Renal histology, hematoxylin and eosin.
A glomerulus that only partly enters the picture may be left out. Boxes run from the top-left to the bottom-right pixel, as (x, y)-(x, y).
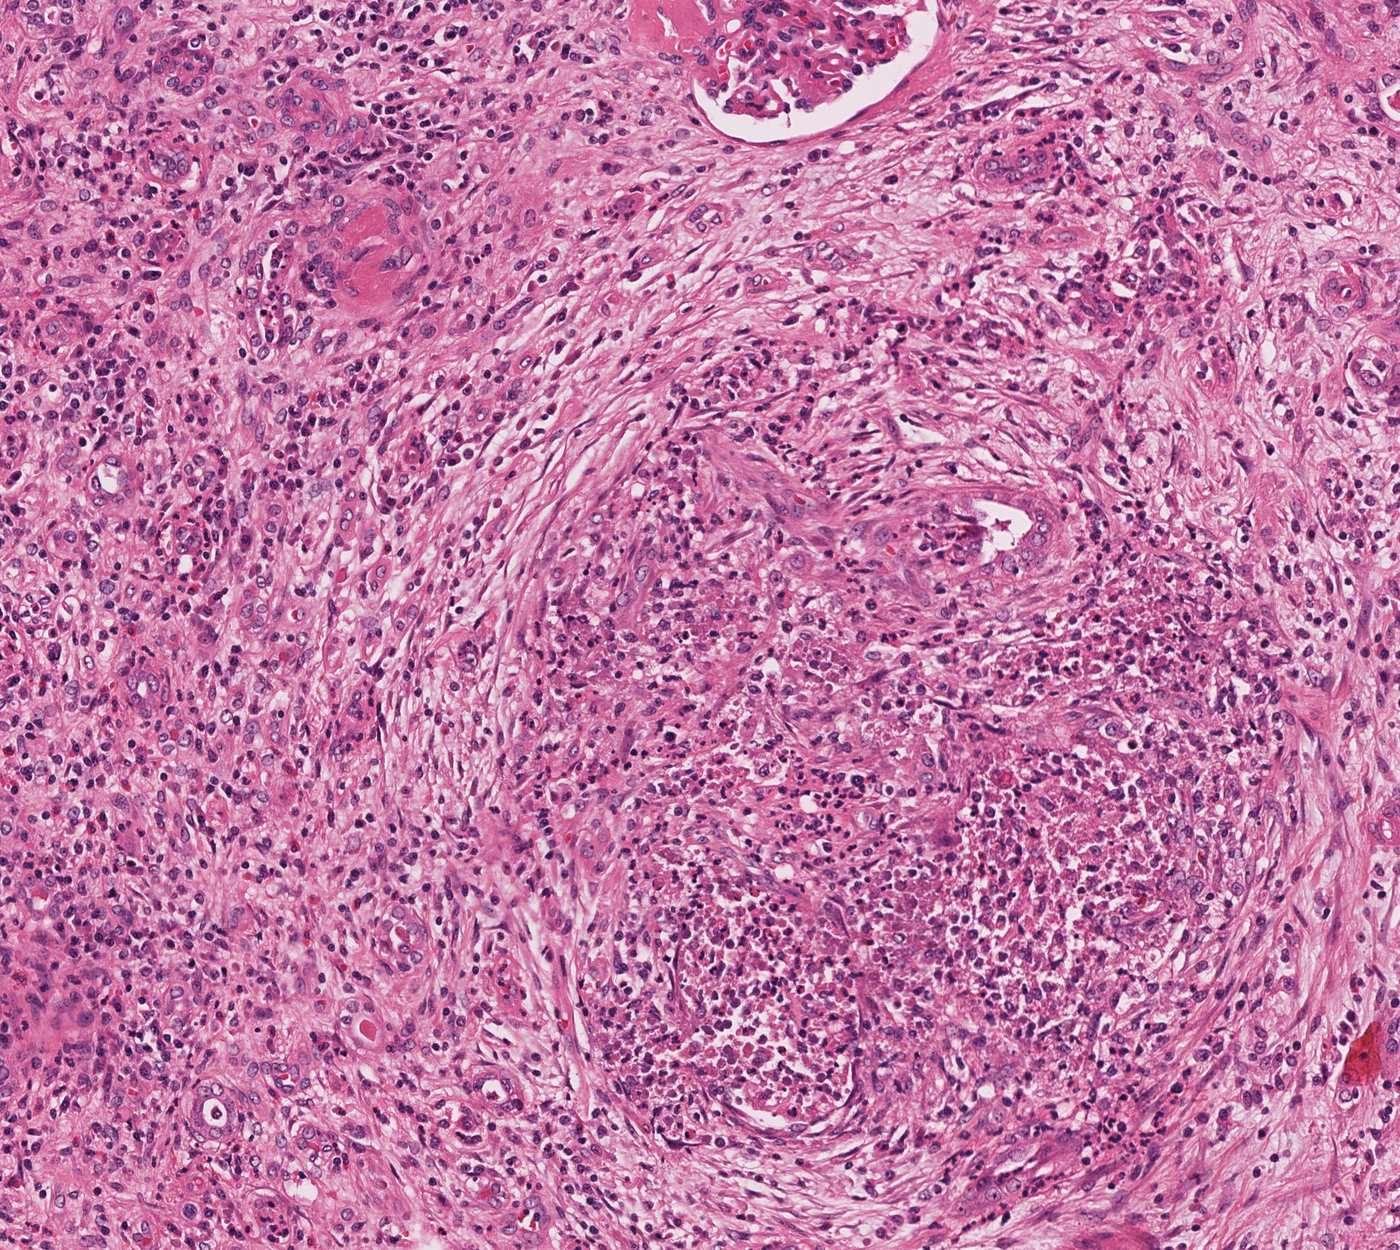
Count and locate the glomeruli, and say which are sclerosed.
One normal glomerulus.
Normal:
- (650, 0)-(960, 164) (cut by the edge)